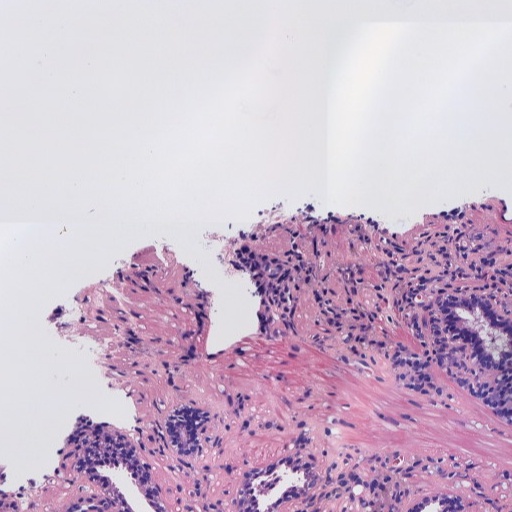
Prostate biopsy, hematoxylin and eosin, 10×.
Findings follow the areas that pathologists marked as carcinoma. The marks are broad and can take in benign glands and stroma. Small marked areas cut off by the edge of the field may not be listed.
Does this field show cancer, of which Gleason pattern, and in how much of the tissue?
Benign prostatic tissue; no carcinoma.